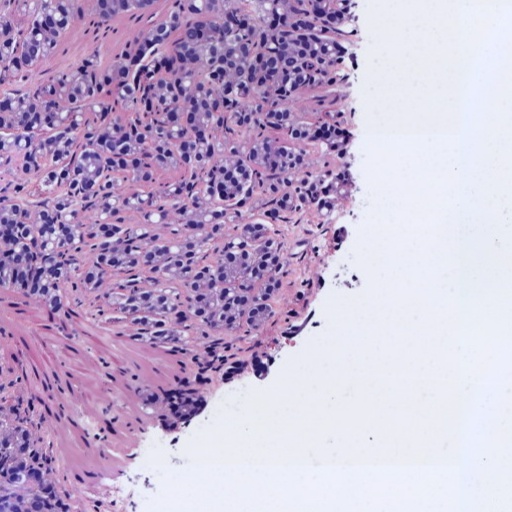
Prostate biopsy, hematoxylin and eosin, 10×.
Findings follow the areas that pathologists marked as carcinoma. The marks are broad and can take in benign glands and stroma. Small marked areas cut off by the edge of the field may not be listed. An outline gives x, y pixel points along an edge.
Diagnosis: prostatic adenocarcinoma
Gleason pattern 4: about 55% of the tissue
Gleason pattern 5: about 10% of the tissue
Cribriform pattern: absent.
Pattern 4:
0,0 0,313 73,330 66,313 184,357 276,321 334,211 342,135 294,105 206,108 177,69 72,104 88,47 143,0
Pattern 5:
0,402 0,483 25,487 38,504 58,511 86,511 62,444
228,0 178,0 163,20 153,21 129,51 118,56 105,69 95,84 96,95 110,96 119,88 128,85 144,70 165,44 174,39 188,24 202,17 218,13
206,79 215,97 228,106 292,103 290,106 342,86 351,76 354,62 344,50 346,46 328,36 266,29 255,41 248,61 218,62 209,69